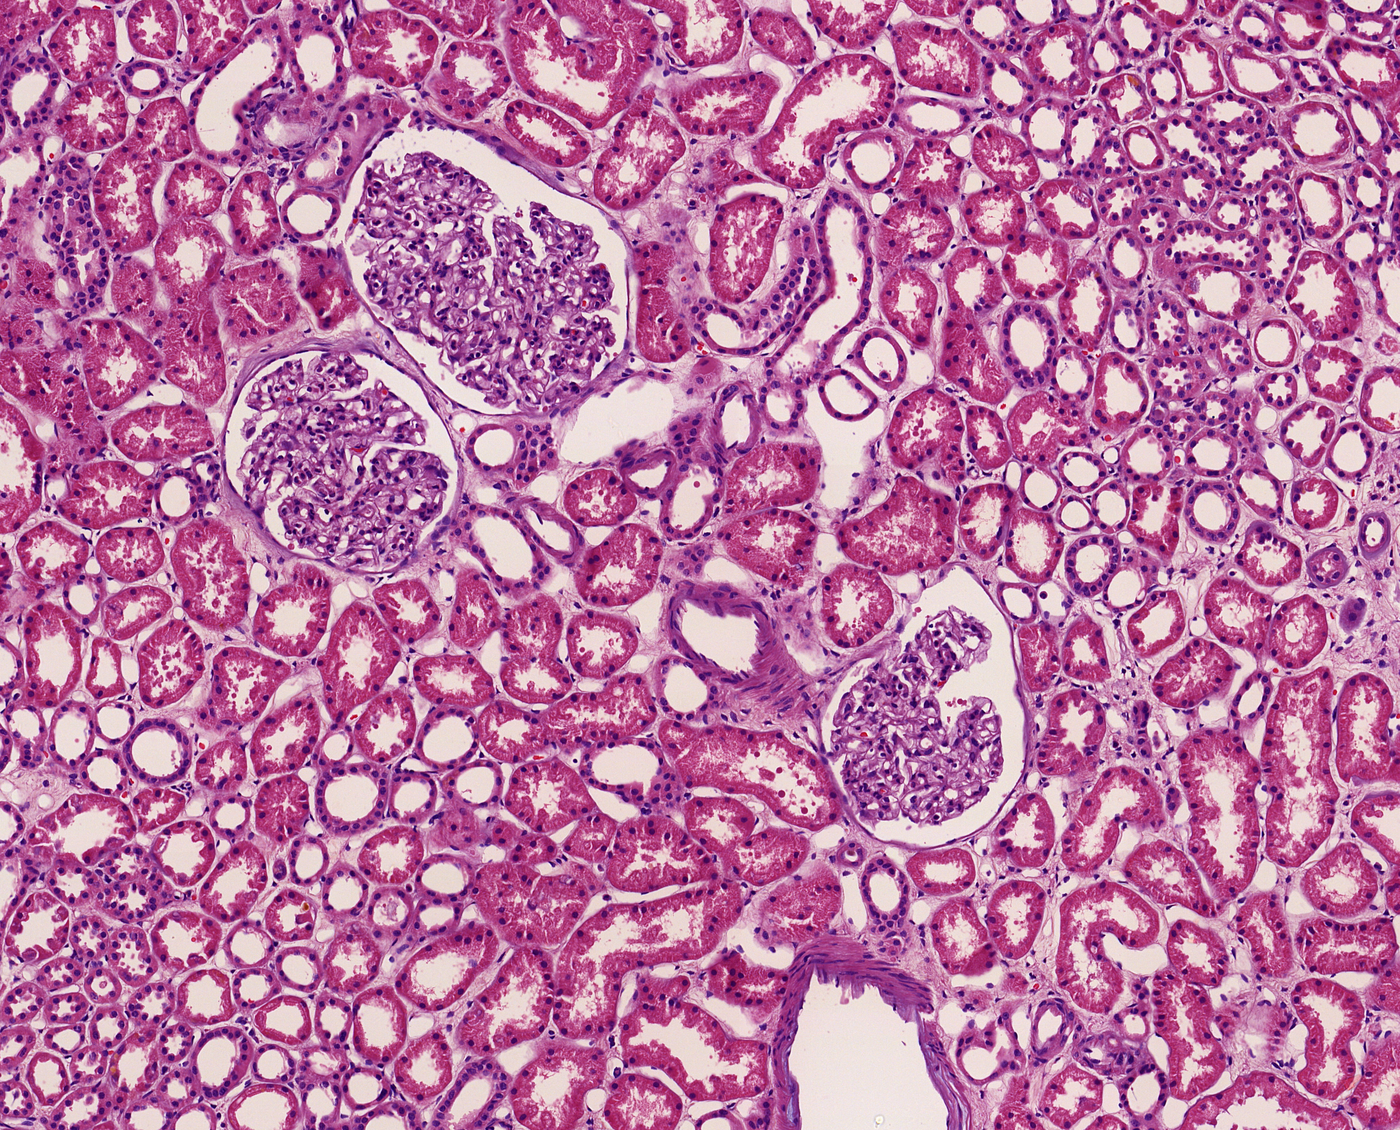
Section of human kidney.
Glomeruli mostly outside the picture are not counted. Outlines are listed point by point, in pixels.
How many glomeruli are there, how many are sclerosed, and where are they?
3 glomeruli, none sclerosed.
Normal:
- 365,345 295,351 235,386 213,454 235,522 283,568 346,588 413,566 461,512 457,442 422,388
- 412,109 367,153 339,215 379,349 494,426 562,414 622,380 652,307 646,250 609,191
- 947,558 858,640 821,697 823,787 848,826 884,851 976,847 1017,820 1042,783 1042,723 1010,604 979,567